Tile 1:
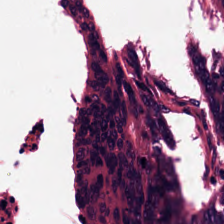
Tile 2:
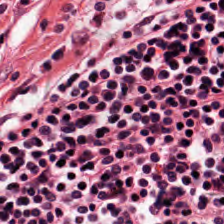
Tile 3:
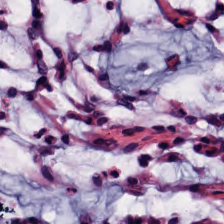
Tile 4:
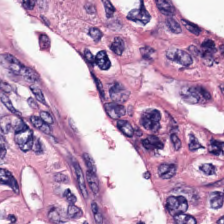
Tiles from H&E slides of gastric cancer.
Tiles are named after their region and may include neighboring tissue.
Tile 1: tumor epithelium.
Tile 2: lymphocyte aggregate.
Tile 3: mucus.
Tile 4: tumor epithelium.